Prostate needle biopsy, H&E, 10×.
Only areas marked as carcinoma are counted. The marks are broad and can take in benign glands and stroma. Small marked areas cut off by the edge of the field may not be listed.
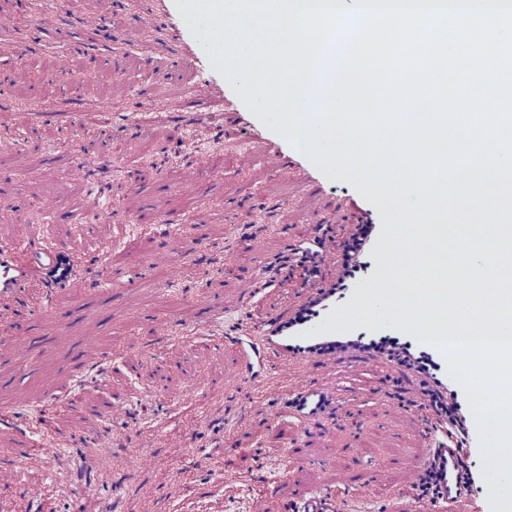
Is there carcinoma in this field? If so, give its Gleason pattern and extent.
No carcinoma. Benign prostate.